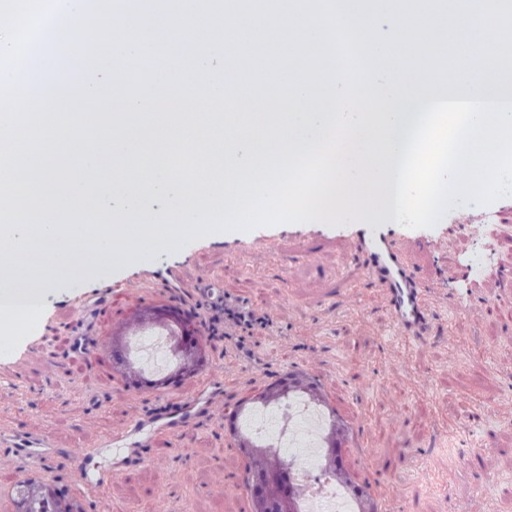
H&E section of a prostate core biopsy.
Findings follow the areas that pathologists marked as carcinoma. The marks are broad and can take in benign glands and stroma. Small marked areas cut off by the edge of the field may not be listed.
Adenocarcinoma, Gleason pattern 3 in about 15% and pattern 4 in under 5% of the tissue.